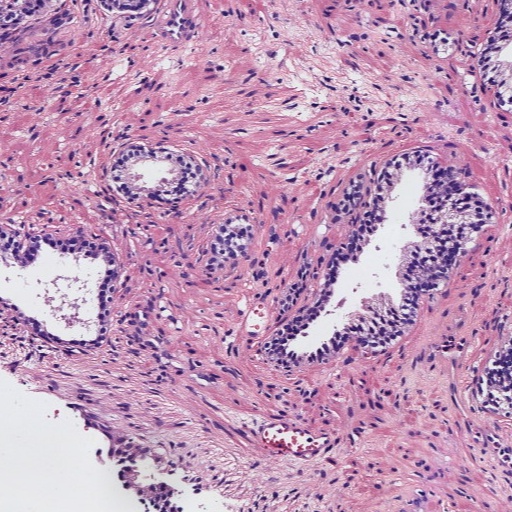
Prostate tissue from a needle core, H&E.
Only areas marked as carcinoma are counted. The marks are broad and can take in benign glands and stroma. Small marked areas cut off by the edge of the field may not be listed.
Benign prostatic tissue; no carcinoma.